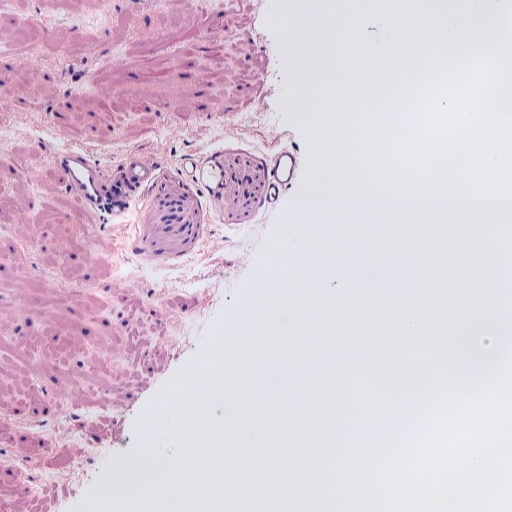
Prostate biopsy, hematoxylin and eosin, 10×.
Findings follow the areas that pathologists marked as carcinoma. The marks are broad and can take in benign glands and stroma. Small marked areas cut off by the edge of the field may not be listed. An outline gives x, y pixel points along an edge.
No carcinoma. Benign prostate.